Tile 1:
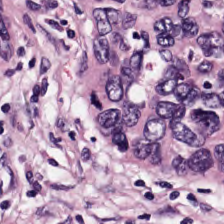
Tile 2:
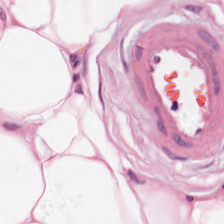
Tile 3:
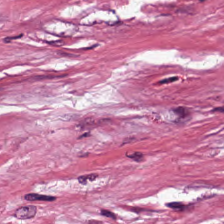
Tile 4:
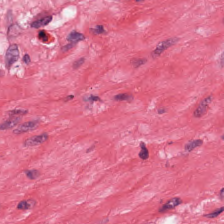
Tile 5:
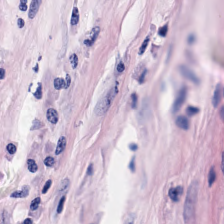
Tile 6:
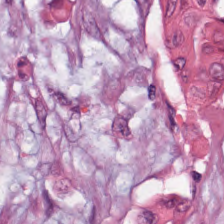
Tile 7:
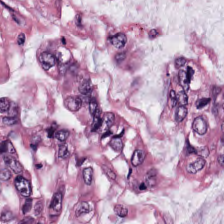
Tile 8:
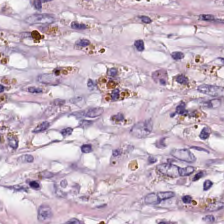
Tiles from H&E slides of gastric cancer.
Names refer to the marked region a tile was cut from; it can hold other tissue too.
Tile 1: tumor epithelium.
Tile 2: adipose tissue.
Tile 3: stroma.
Tile 4: muscle.
Tile 5: stroma.
Tile 6: mucus.
Tile 7: tumor epithelium.
Tile 8: stroma.